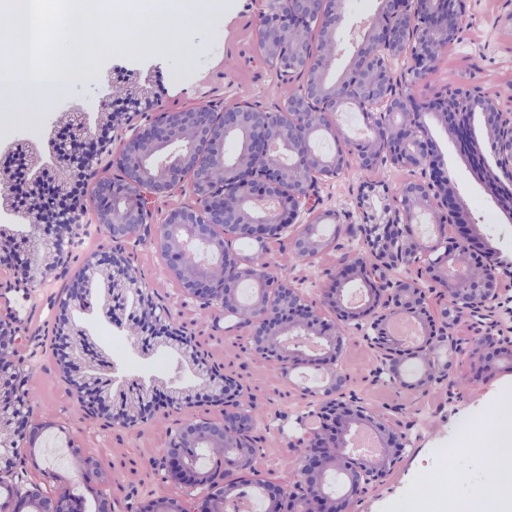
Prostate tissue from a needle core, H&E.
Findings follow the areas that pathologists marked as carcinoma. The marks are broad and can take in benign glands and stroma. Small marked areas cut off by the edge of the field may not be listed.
Adenocarcinoma of the prostate, Gleason pattern 3 in about 75% of the tissue.